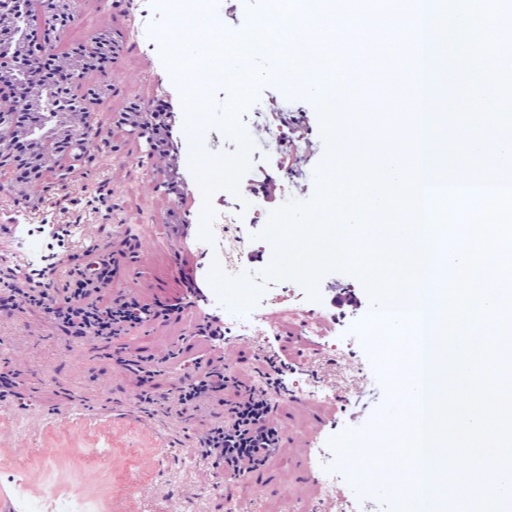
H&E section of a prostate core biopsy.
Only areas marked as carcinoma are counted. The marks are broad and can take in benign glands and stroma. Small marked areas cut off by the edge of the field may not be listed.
Prostatic adenocarcinoma, Gleason pattern 4 in about 20% of the tissue.